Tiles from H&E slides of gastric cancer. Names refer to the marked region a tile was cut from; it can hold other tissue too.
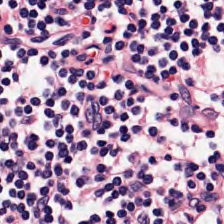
Region of lymphocyte aggregate.
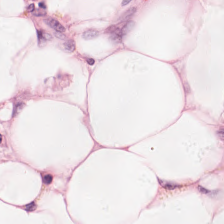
Region of adipose tissue.